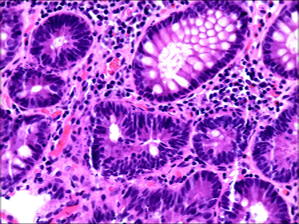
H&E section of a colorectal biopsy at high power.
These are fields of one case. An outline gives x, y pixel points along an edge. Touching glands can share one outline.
Epithelium in the picture above:
9,8 0,10 0,68 11,60 20,45 21,16
46,117 33,115 13,120 7,110 0,109 1,188 14,183 40,158 49,137
9,82 11,98 25,108 48,106 61,97 60,86 63,81 59,77 34,69 18,67
83,19 66,14 49,17 39,26 30,52 40,64 53,71 71,68 91,43 91,33
94,107 98,124 92,160 104,175 158,168 182,147 190,130 181,119 155,117 108,102
217,176 209,171 194,172 176,192 165,188 140,192 130,186 125,193 124,211 115,215 97,208 93,223 212,223 215,200 210,193 219,184
245,11 234,0 196,0 149,27 133,60 139,93 172,100 214,76 242,47
241,118 232,119 222,116 215,119 208,118 199,123 193,141 200,159 211,164 228,163 234,157 239,156 246,146 246,137 250,126 245,124
222,196 219,223 290,223 284,201 268,182 247,177 235,183 234,202 228,198 229,191
298,86 288,99 293,108 267,125 256,137 253,151 258,167 268,177 286,182 298,178
292,0 268,31 263,55 265,65 273,72 298,78 298,0
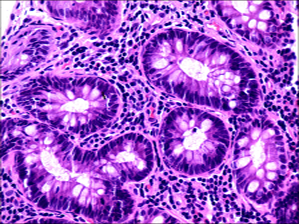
Epithelium in the picture above:
42,25 31,23 21,26 0,41 0,78 12,79 43,58 47,42
0,120 0,158 15,154 16,175 29,200 87,215 95,223 121,223 131,212 132,200 121,185 149,172 146,138 129,133 88,151 32,121
18,98 44,123 82,136 104,127 117,105 111,84 99,77 83,82 41,77 23,85
46,3 56,19 86,19 88,24 83,30 88,33 107,35 119,24 120,0 49,0
146,45 146,76 173,95 231,113 248,112 261,99 249,64 210,37 170,29
171,111 159,132 165,163 189,174 217,166 228,144 222,122 195,108 179,107
212,0 213,9 229,27 257,43 276,44 276,22 267,0
264,118 256,119 239,133 233,158 237,165 237,189 243,188 247,196 258,202 265,202 276,192 287,170 282,138 272,121
298,182 292,183 290,192 286,197 275,204 271,213 277,223 298,223
Impression: low-grade dysplasia (intraepithelial neoplasia).